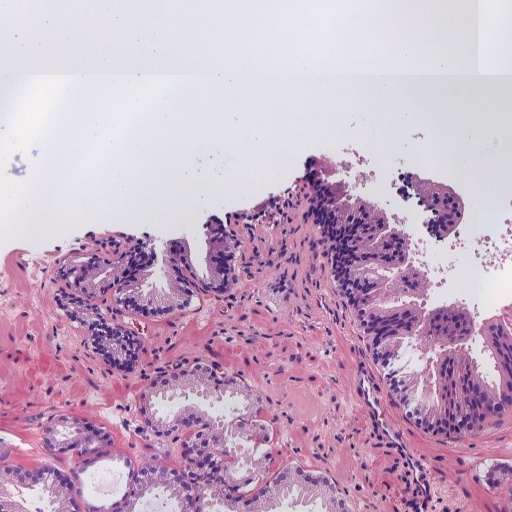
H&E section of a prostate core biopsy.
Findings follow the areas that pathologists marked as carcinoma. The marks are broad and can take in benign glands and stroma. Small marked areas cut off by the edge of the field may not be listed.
Diagnosis: adenocarcinoma
Gleason pattern 3: about 35% of the tissue